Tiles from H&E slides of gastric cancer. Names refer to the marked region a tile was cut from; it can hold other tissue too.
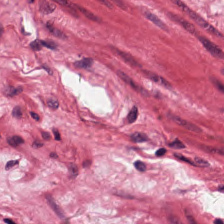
Smooth muscle.
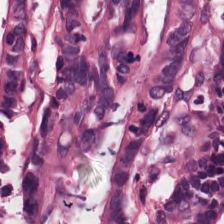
Tumor epithelium.